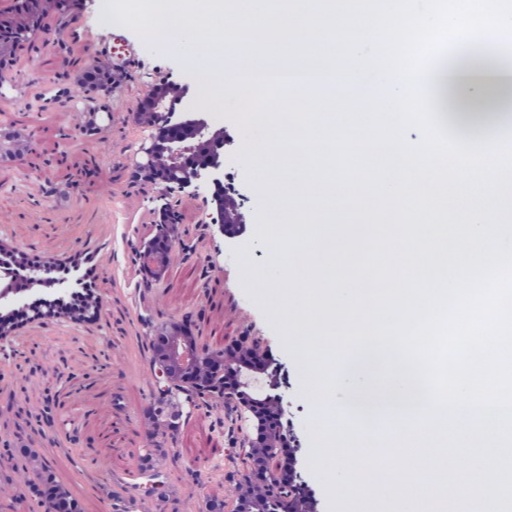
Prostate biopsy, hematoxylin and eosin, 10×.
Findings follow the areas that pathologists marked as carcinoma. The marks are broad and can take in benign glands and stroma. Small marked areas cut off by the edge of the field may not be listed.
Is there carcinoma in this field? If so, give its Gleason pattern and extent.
Yes: adenocarcinoma, Gleason pattern 4.
Pattern 4 in about 35% of the tissue.